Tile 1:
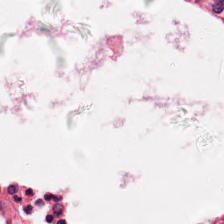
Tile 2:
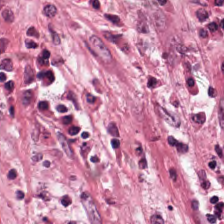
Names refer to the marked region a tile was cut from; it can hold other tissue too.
H&E tiles of stomach tissue.
Tile 1: mucus.
Tile 2: stroma.